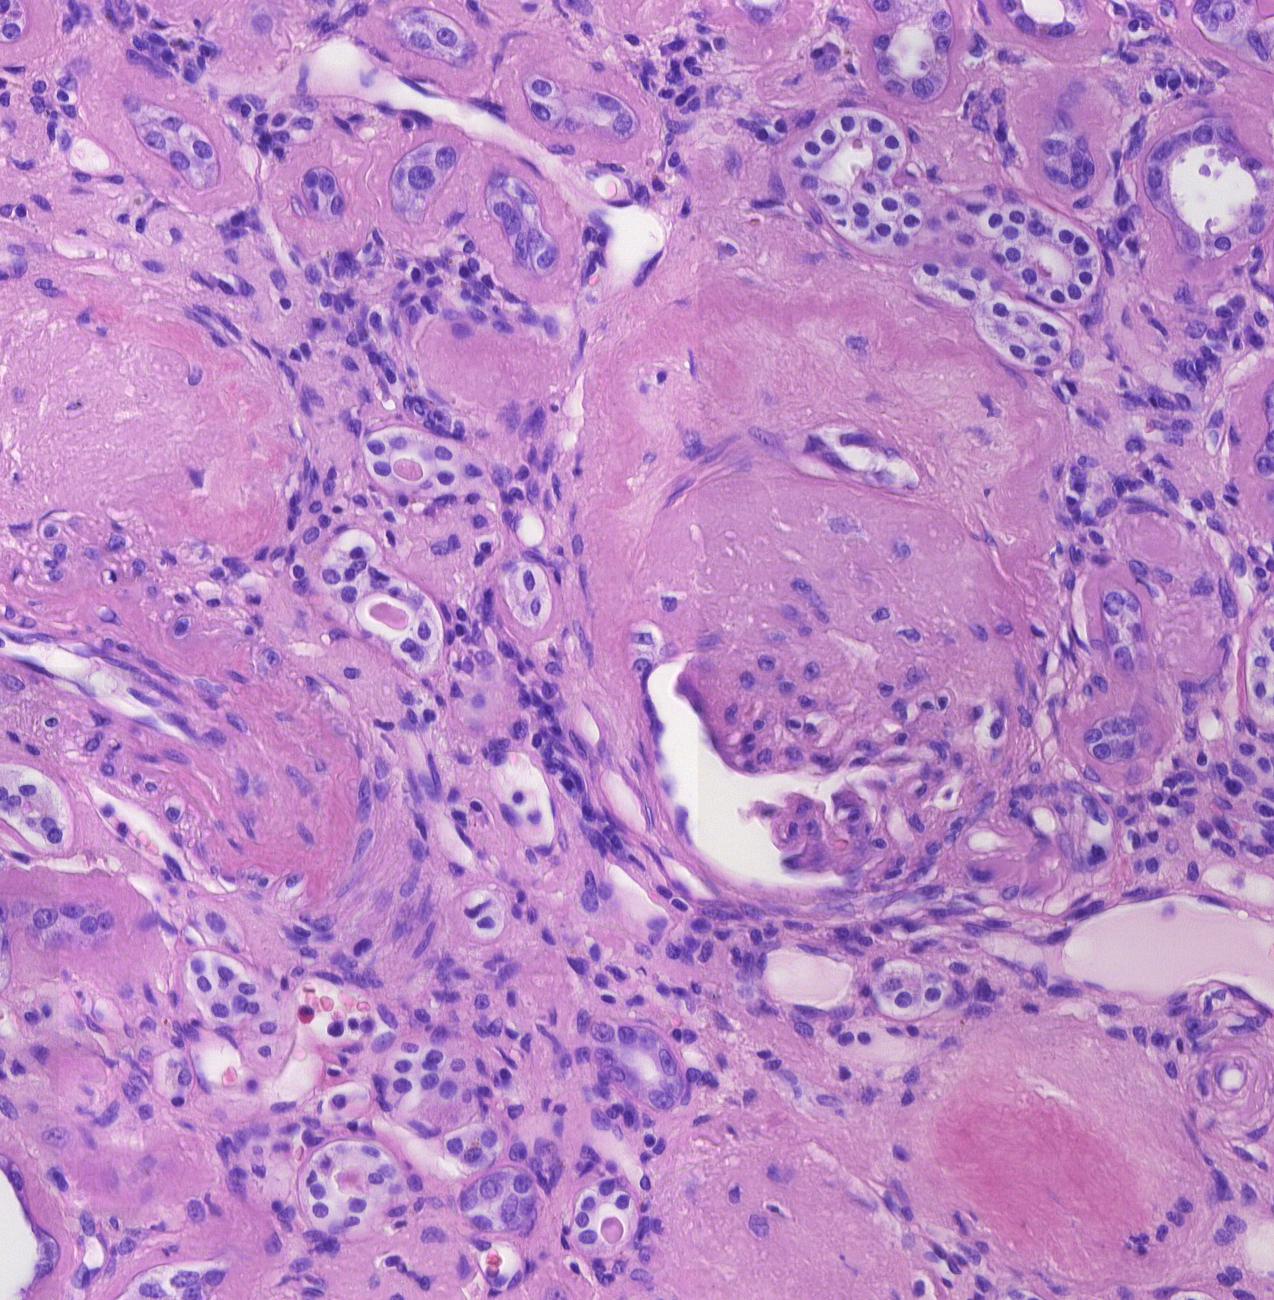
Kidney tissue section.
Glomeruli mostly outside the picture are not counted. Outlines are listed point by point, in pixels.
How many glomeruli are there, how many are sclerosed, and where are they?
3 glomeruli: 1 non-sclerosed and 2 sclerotic.
Non-sclerosed:
- 708,262 616,328 577,411 575,680 659,863 825,922 997,838 1040,714 1061,460 1003,358 906,282
Sclerotic:
- 0,269 0,515 120,549 238,541 291,436 233,332 134,268 (cut by the edge)
- 974,1037 930,1098 924,1170 960,1235 1034,1265 1181,1281 1220,1217 1209,1143 1115,1030 1045,1017